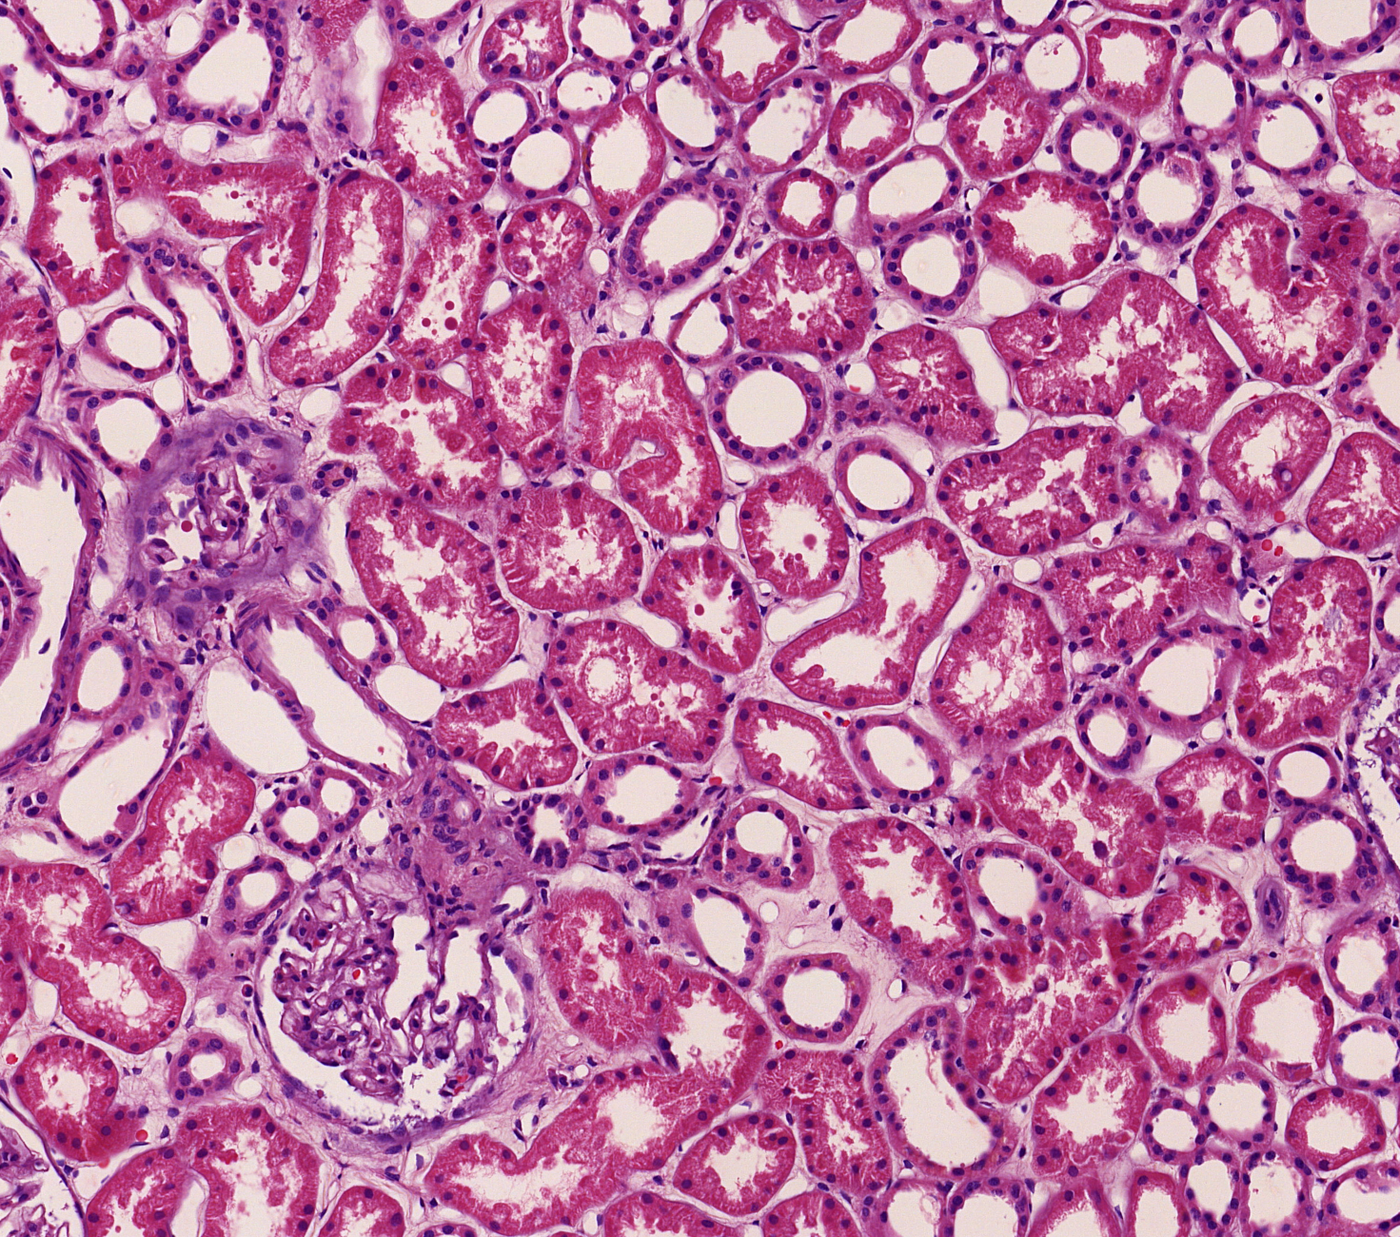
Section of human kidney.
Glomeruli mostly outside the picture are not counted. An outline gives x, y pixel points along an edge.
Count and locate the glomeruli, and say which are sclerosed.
One normal glomerulus.
Normal:
- 287,884 257,934 240,991 260,1073 296,1116 366,1149 470,1119 521,1086 544,1017 544,977 521,926 472,894 387,861 332,853